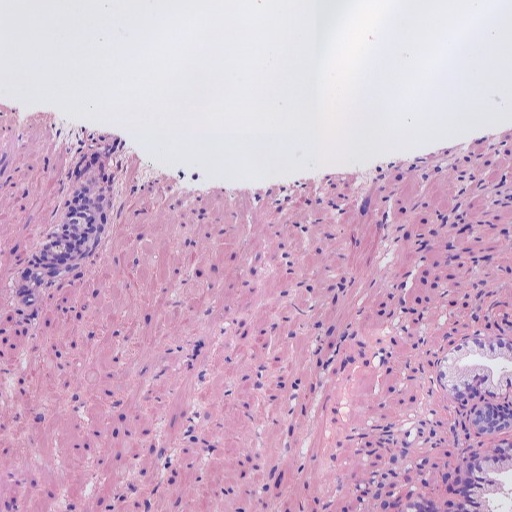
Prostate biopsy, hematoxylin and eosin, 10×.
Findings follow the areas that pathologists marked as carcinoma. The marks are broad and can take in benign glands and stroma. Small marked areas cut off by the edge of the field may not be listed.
No carcinoma. Benign prostate.